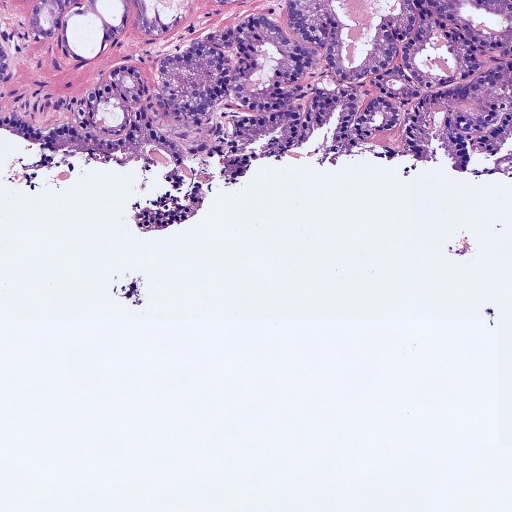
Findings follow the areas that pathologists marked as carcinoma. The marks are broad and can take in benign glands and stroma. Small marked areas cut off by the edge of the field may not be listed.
H&E section of a prostate core biopsy.
Diagnosis: adenocarcinoma of the prostate
Gleason pattern 3: nearly all of the tissue